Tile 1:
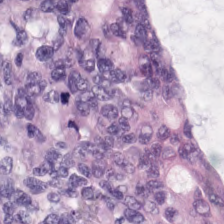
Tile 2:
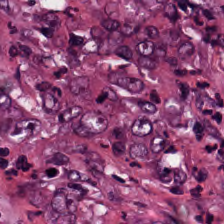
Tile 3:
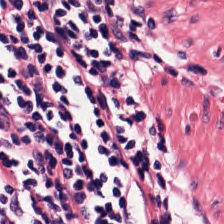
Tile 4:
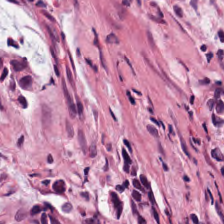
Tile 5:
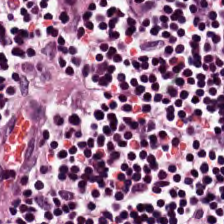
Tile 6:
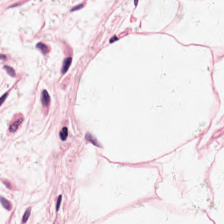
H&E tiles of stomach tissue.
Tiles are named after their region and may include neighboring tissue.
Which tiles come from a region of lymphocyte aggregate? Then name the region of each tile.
Tiles 3 and 5.
Tile 1: tumor epithelium.
Tile 2: tumor epithelium.
Tile 3: lymphocyte aggregate.
Tile 4: stroma.
Tile 5: lymphocyte aggregate.
Tile 6: adipose tissue.